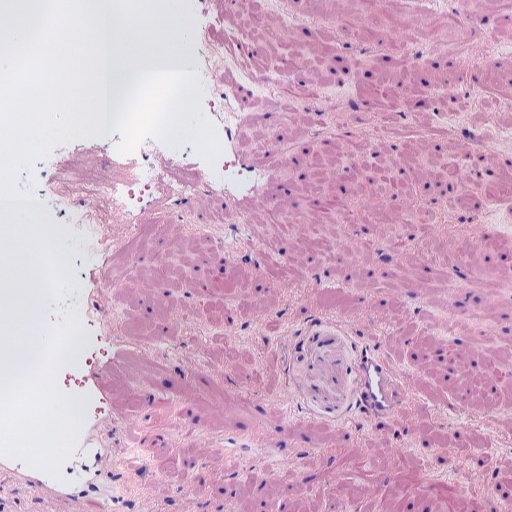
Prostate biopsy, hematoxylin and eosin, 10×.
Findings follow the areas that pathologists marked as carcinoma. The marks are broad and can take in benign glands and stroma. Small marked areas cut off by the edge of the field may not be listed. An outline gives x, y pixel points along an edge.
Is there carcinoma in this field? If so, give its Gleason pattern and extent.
No carcinoma. Benign prostate.